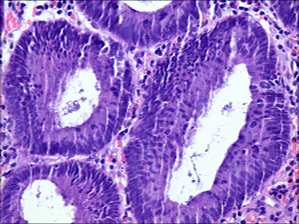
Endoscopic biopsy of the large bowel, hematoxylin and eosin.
Impression: low-grade intraepithelial neoplasia.